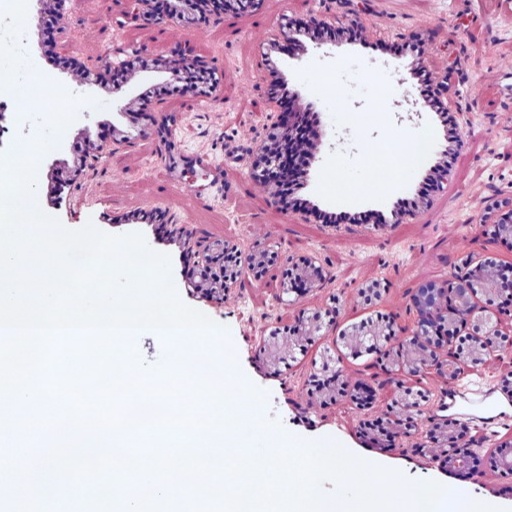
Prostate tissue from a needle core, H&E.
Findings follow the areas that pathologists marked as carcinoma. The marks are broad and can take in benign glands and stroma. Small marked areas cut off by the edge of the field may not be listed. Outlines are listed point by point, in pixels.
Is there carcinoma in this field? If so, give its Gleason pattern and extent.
Yes: adenocarcinoma of the prostate, Gleason pattern 4.
Pattern 4 in about 30% of the tissue.
No cribriform glands.
Pattern 4:
511,198 433,266 380,280 288,236 259,242 242,278 275,313 253,359 272,401 424,475 510,495